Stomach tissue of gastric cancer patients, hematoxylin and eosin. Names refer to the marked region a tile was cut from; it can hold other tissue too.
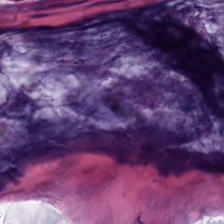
Region of mucin.
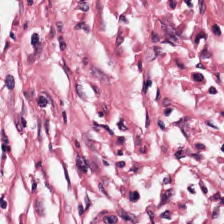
Region of stroma.
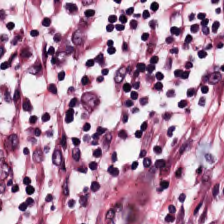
Region of lymphocyte aggregate.
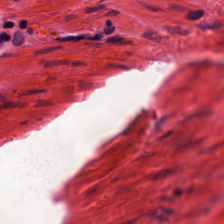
Region of smooth muscle.